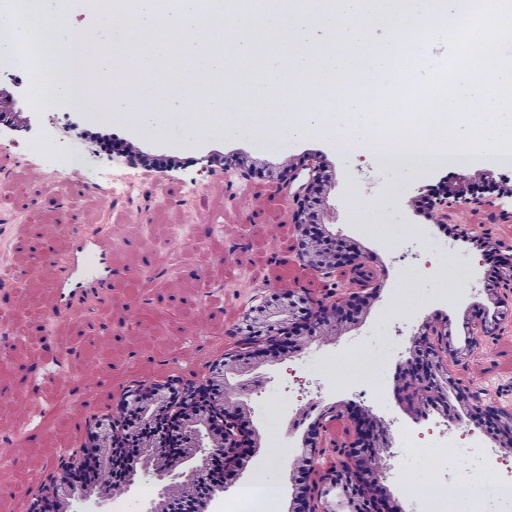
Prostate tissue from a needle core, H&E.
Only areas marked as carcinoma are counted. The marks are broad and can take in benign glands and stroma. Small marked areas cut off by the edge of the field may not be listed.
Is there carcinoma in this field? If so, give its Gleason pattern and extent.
Benign prostatic tissue; no carcinoma.